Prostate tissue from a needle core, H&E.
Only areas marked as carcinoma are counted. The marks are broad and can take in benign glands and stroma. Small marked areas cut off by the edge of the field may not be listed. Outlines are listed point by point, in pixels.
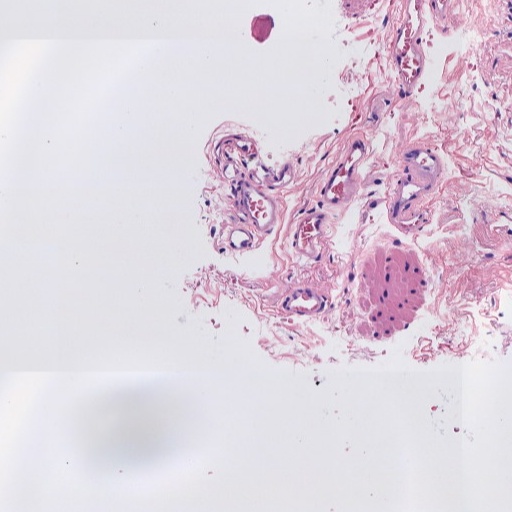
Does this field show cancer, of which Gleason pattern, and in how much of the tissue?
No carcinoma. Benign prostate.